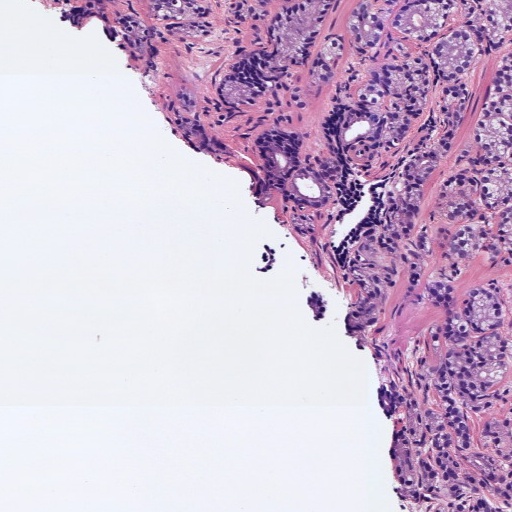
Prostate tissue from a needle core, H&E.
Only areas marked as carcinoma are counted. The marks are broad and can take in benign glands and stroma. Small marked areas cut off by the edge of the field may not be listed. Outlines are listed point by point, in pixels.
Prostatic adenocarcinoma, Gleason pattern 3 in about 40% and pattern 4 in about 20% of the tissue.
Pattern 3:
(58, 0) (72, 14) (139, 18) (172, 95) (266, 194) (315, 226) (401, 151) (482, 47) (459, 0)
Pattern 4:
(511, 31) (427, 200) (429, 227) (445, 252) (424, 289) (444, 323) (445, 373) (471, 413) (495, 408) (489, 404) (511, 387)